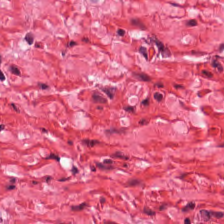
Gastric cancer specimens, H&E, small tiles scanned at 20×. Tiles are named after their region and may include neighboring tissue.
Region of muscle.
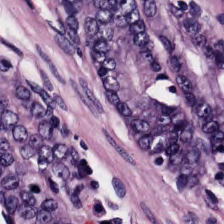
Region of tumor epithelium.